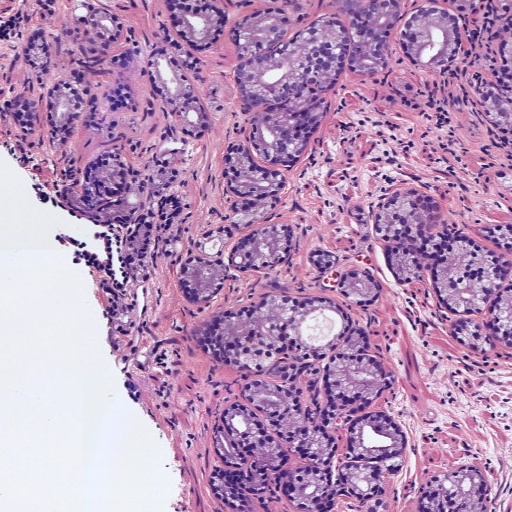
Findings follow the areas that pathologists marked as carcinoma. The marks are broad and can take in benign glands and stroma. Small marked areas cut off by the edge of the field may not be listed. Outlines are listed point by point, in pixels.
H&E section of a prostate core biopsy.
Prostatic adenocarcinoma, Gleason pattern 3 in about 10% and pattern 4 in under 5% of the tissue.
Pattern 3:
216,71 276,118 370,90 439,85 464,71 497,0 247,1 227,19
Pattern 4:
455,233 442,245 430,266 429,279 436,299 451,314 484,325 502,346 511,350 511,262 475,233